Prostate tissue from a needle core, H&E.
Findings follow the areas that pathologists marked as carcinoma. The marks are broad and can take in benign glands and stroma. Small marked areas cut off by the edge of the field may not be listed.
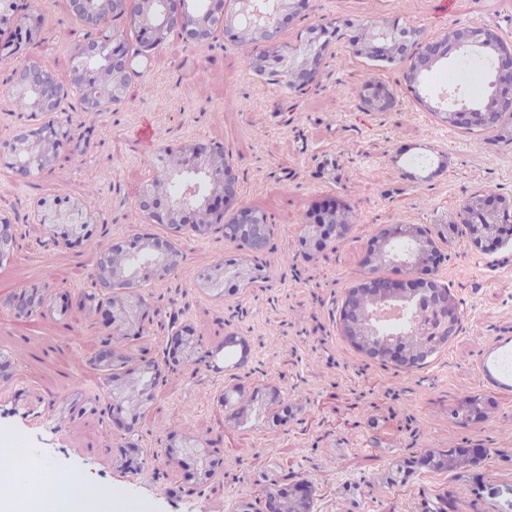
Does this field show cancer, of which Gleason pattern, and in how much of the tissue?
Yes: prostatic adenocarcinoma, Gleason pattern 3.
Pattern 3 in nearly all of the tissue.